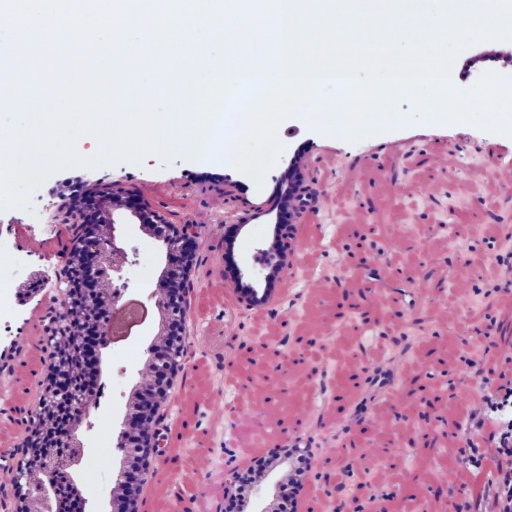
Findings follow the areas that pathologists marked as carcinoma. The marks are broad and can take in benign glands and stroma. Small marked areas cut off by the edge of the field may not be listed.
Prostate tissue from a needle core, H&E.
Benign prostatic tissue; no carcinoma.